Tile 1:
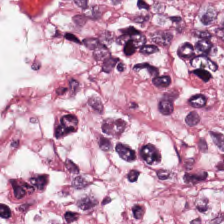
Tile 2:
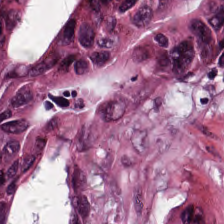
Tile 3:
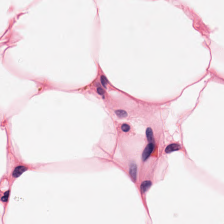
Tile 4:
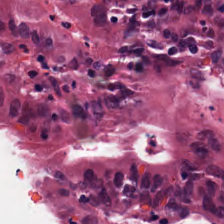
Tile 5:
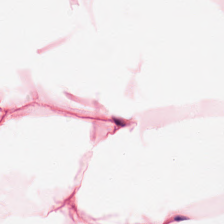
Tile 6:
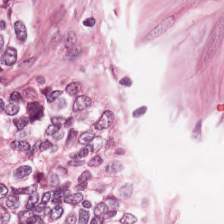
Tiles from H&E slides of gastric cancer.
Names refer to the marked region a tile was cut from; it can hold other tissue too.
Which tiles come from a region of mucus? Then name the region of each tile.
None of them.
Tile 1: tumor epithelium.
Tile 2: tumor epithelium.
Tile 3: adipose tissue.
Tile 4: tumor epithelium.
Tile 5: adipose tissue.
Tile 6: tumor epithelium.